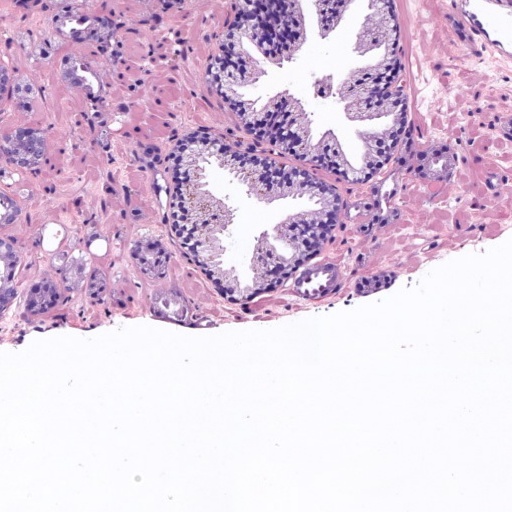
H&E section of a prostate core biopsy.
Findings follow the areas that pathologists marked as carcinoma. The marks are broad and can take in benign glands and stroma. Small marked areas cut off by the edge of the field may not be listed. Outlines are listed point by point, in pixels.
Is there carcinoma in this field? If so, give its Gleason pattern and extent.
Yes: adenocarcinoma of the prostate, Gleason pattern 3.
Pattern 3 in about 45% of the tissue.
Pattern 3:
0,0 0,347 117,321 226,324 165,237 147,168 116,128 131,30 183,0
410,0 432,115 404,148 405,175 434,202 511,222 511,45 472,0